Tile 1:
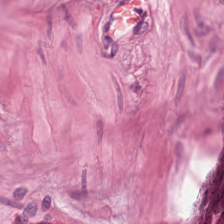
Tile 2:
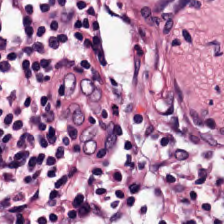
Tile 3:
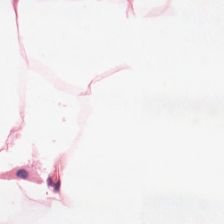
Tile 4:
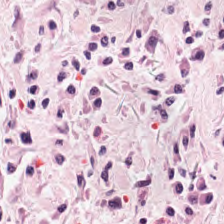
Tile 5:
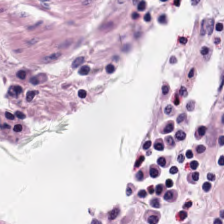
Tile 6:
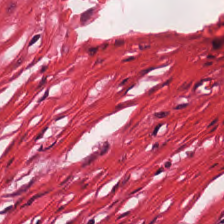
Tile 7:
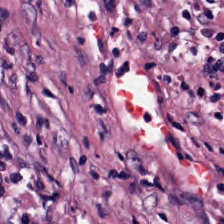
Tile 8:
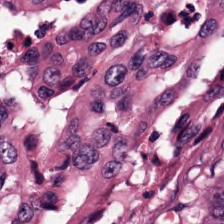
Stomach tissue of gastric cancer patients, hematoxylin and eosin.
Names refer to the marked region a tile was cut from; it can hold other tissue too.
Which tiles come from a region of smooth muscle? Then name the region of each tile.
Tile 6.
Tile 1: stroma.
Tile 2: lymphocyte aggregate.
Tile 3: adipose tissue.
Tile 4: stroma.
Tile 5: normal gastric mucosa.
Tile 6: smooth muscle.
Tile 7: stroma.
Tile 8: tumor epithelium.